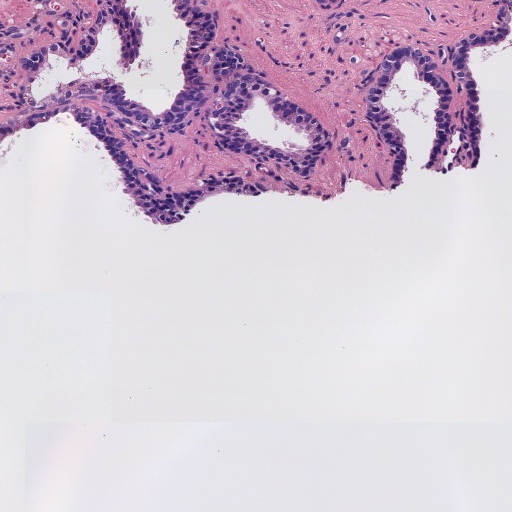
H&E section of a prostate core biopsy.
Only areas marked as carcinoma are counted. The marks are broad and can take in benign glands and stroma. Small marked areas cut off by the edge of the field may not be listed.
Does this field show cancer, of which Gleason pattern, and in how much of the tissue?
Benign prostatic tissue; no carcinoma.